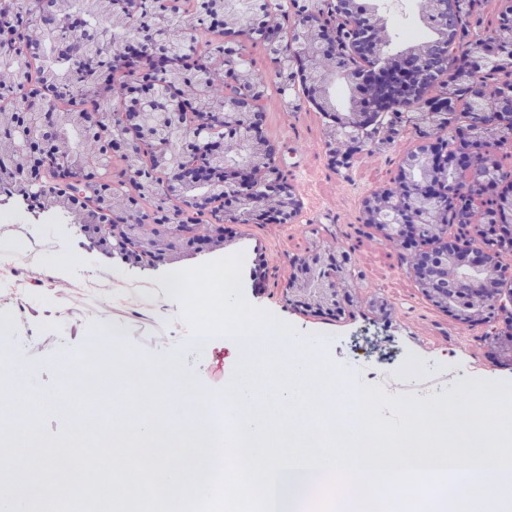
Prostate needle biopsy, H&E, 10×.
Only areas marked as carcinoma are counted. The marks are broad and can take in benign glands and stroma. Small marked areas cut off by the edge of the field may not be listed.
Prostatic adenocarcinoma, Gleason pattern 4 in about 90% of the tissue.